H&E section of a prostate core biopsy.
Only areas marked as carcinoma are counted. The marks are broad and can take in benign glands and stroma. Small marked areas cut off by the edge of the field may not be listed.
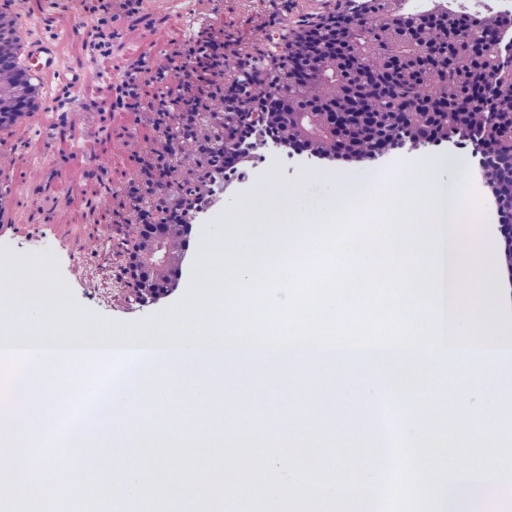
Adenocarcinoma, Gleason pattern 4 in about 35% and pattern 3 in under 5% of the tissue.
There is a cribriform component.